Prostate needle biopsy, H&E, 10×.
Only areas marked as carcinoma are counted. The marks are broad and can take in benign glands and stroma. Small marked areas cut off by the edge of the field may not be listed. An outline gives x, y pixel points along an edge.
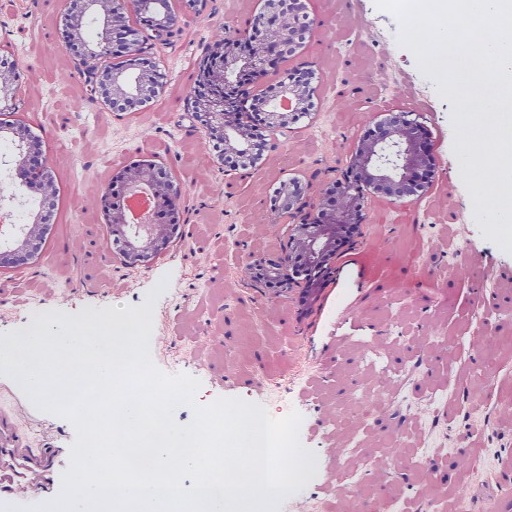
Diagnosis: adenocarcinoma
Gleason pattern 3: nearly all of the tissue
Pattern 3:
0,0 0,315 83,254 174,266 170,312 309,407 352,511 511,511 511,261 367,35 316,0